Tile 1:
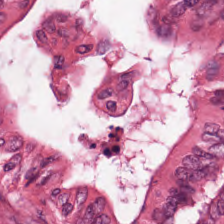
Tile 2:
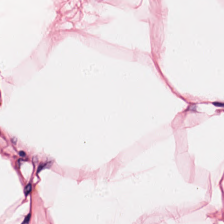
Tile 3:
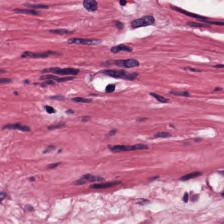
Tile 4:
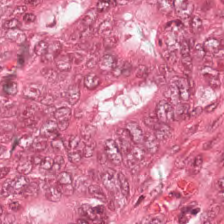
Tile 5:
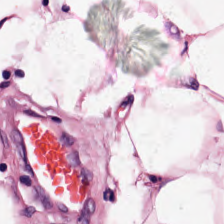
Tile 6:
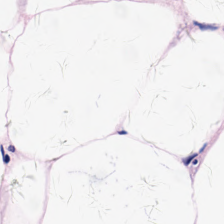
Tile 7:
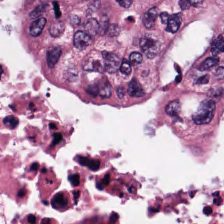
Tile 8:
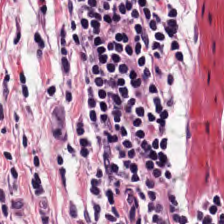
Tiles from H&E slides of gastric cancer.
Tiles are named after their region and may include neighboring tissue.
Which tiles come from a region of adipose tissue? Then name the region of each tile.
Tiles 2, 5 and 6.
Tile 1: tumor epithelium.
Tile 2: adipose tissue.
Tile 3: smooth muscle.
Tile 4: tumor epithelium.
Tile 5: adipose tissue.
Tile 6: adipose tissue.
Tile 7: tumor epithelium.
Tile 8: lymphocyte aggregate.